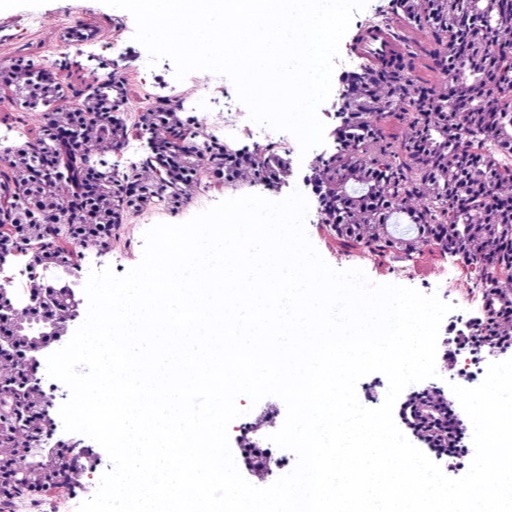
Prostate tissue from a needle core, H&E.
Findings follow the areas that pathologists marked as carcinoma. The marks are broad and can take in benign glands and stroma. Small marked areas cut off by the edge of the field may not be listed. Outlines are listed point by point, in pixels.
Adenocarcinoma, Gleason pattern 4 in about 80% of the tissue.
Pattern 4:
80,0 0,36 0,511 59,511 28,316 83,277 85,262 113,260 140,221 191,203 244,151 244,129 196,82 172,84 166,60 143,72 143,52 126,42 130,24
396,0 403,65 341,73 313,207 357,260 453,256 511,332 511,0